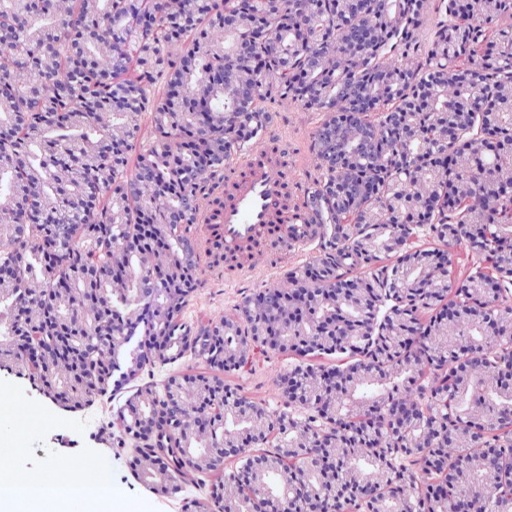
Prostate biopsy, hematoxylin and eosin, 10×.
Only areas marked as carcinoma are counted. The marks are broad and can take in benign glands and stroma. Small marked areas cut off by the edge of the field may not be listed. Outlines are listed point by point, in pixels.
Adenocarcinoma, Gleason pattern 4 in about 85% of the tissue.
Pattern 4:
(0, 375) (72, 415) (134, 392) (206, 309) (223, 159) (424, 100) (511, 48) (511, 0) (0, 0)
(511, 69) (350, 170) (285, 296) (130, 417) (133, 467) (193, 511) (511, 511)